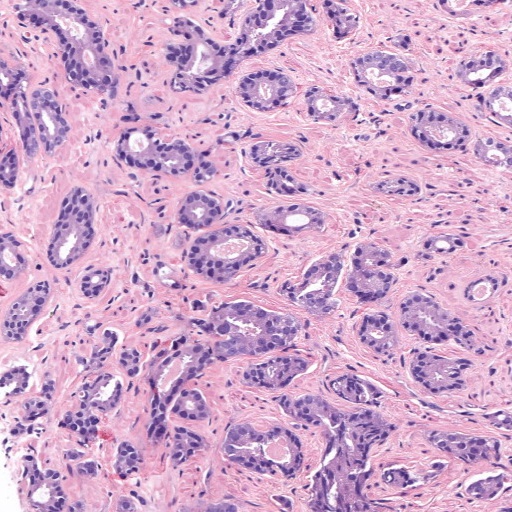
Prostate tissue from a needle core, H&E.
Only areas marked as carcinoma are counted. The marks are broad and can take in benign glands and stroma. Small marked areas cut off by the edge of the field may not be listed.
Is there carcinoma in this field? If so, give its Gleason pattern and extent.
Yes: adenocarcinoma, Gleason pattern 3.
Pattern 3 in about 45% of the tissue.